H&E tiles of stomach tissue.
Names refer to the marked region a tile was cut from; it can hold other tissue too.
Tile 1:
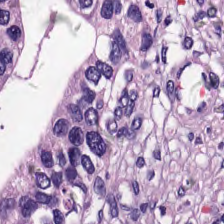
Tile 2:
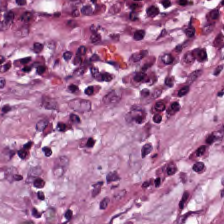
Tile 1: tumor epithelium.
Tile 2: stroma.